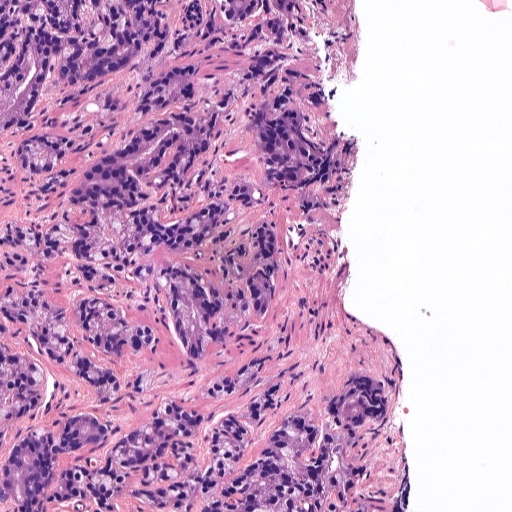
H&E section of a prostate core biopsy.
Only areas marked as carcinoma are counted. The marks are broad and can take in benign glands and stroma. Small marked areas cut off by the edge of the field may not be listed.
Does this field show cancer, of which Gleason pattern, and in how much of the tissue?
Yes: adenocarcinoma, Gleason pattern 4.
Pattern 4 in nearly all of the tissue.